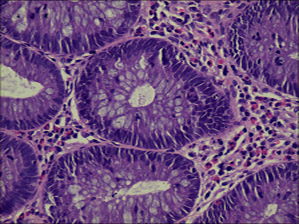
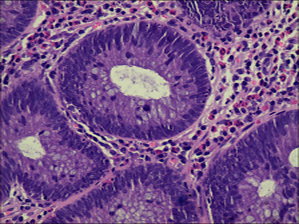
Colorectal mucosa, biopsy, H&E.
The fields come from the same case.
Diagnosis: low-grade intraepithelial neoplasia.